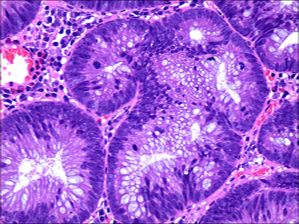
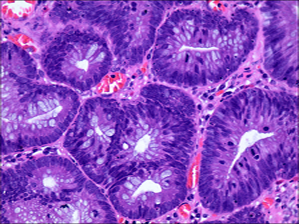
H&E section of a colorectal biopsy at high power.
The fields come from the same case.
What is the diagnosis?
High-grade dysplasia (intraepithelial neoplasia).